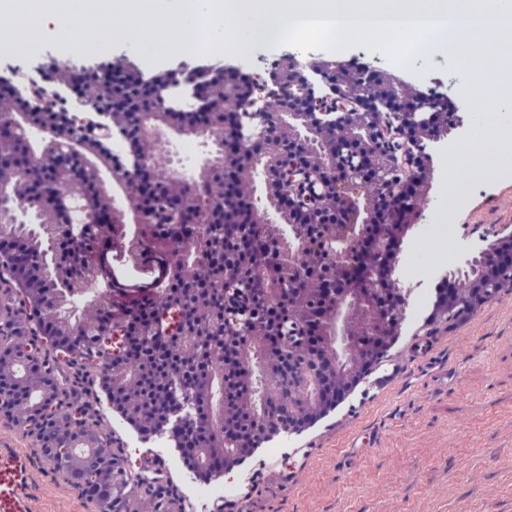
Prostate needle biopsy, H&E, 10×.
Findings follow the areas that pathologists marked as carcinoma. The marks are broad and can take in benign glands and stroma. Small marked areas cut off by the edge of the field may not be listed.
Diagnosis: prostatic adenocarcinoma
Gleason pattern 4: about 75% of the tissue
There is a cribriform component.